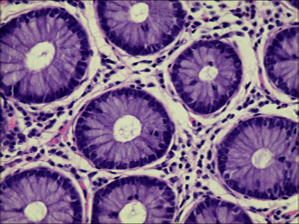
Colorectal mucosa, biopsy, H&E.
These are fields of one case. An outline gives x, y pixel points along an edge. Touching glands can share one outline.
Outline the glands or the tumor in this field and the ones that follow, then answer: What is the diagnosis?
Glands in the picture above:
(57, 9) (30, 11) (0, 27) (0, 88) (7, 95) (27, 102) (52, 101) (68, 93) (83, 75) (87, 40) (75, 19)
(0, 184) (0, 223) (80, 223) (77, 193) (55, 173) (29, 170)
(153, 97) (123, 88) (91, 101) (76, 124) (79, 149) (107, 168) (133, 167) (160, 157) (171, 133) (168, 117)
(95, 193) (92, 223) (169, 223) (174, 210) (170, 188) (148, 177) (120, 178)
(97, 8) (109, 39) (133, 55) (168, 44) (182, 27) (186, 13) (178, 0) (98, 0)
(218, 40) (194, 44) (178, 57) (172, 68) (175, 89) (199, 113) (213, 112) (222, 106) (240, 81) (235, 52)
(185, 221) (185, 223) (251, 223) (239, 207) (215, 199) (209, 199) (200, 204)
(231, 131) (218, 156) (230, 187) (270, 199) (298, 192) (298, 124) (285, 119) (250, 118)
(276, 35) (267, 48) (266, 68) (279, 88) (287, 94) (298, 96) (298, 27)
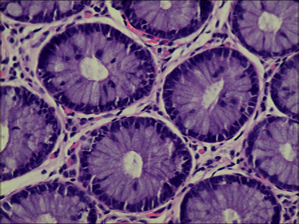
Glands in the picture above:
(0, 12) (20, 21) (50, 22) (79, 11) (90, 0) (0, 0)
(24, 87) (0, 86) (0, 181) (39, 165) (56, 139) (56, 120) (48, 106)
(96, 214) (72, 183) (50, 183) (14, 194) (0, 207) (0, 223) (95, 223)
(40, 53) (37, 73) (45, 87) (74, 110) (110, 110) (151, 89) (148, 50) (107, 24) (75, 25) (53, 37)
(82, 136) (78, 180) (112, 209) (143, 211) (164, 203) (191, 167) (185, 145) (152, 118) (108, 122) (90, 138)
(121, 0) (134, 27) (170, 40) (196, 30) (212, 9) (210, 0)
(229, 47) (201, 52) (166, 76) (166, 111) (184, 134) (221, 141) (236, 132) (254, 109) (255, 72) (241, 53)
(180, 206) (181, 223) (278, 223) (280, 205) (270, 191) (254, 179) (237, 175) (200, 181) (187, 192)
(237, 0) (233, 29) (248, 49) (271, 56) (298, 48) (298, 0)
(268, 117) (246, 138) (248, 163) (257, 175) (272, 183) (298, 189) (298, 121)
(296, 54) (274, 75) (270, 87) (271, 97) (276, 107) (283, 113) (298, 119) (298, 54)
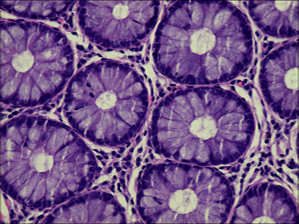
Glands in the picture above:
(0, 8) (22, 17) (44, 18) (62, 13) (73, 0) (0, 0)
(0, 24) (0, 101) (41, 104) (60, 90) (72, 73) (71, 49) (65, 36) (35, 22)
(1, 126) (0, 188) (19, 203) (32, 207) (54, 205) (81, 190) (91, 178) (95, 159) (66, 126) (24, 115)
(124, 217) (110, 195) (90, 192) (58, 207) (43, 223) (124, 223)
(90, 64) (68, 84) (65, 97) (68, 119) (82, 136) (93, 142) (122, 143) (144, 116) (146, 90) (138, 75) (126, 66) (114, 62)
(79, 0) (80, 27) (92, 41) (104, 46) (135, 44) (155, 24) (158, 0)
(144, 171) (136, 201) (146, 223) (223, 223) (231, 189) (214, 169) (167, 163)
(158, 105) (152, 142) (167, 157) (201, 165) (228, 163) (244, 151) (252, 134) (250, 110) (227, 90) (187, 88)
(177, 0) (156, 31) (156, 65) (181, 83) (234, 77) (251, 50) (251, 34) (242, 15) (225, 0)
(230, 223) (298, 223) (298, 211) (288, 193) (281, 186) (256, 184) (244, 195)
(249, 0) (250, 13) (264, 32) (275, 37) (298, 34) (298, 0)
(298, 42) (271, 52) (261, 71) (265, 100) (280, 115) (290, 118) (298, 116)
Benign colorectal glands without dysplasia.